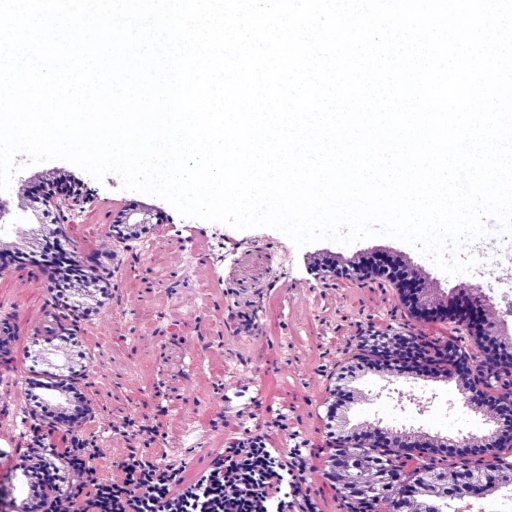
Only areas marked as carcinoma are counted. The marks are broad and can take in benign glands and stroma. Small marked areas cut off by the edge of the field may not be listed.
Prostate biopsy, hematoxylin and eosin, 10×.
Adenocarcinoma of the prostate, Gleason pattern 4 in about 5% of the tissue.
No cribriform glands.